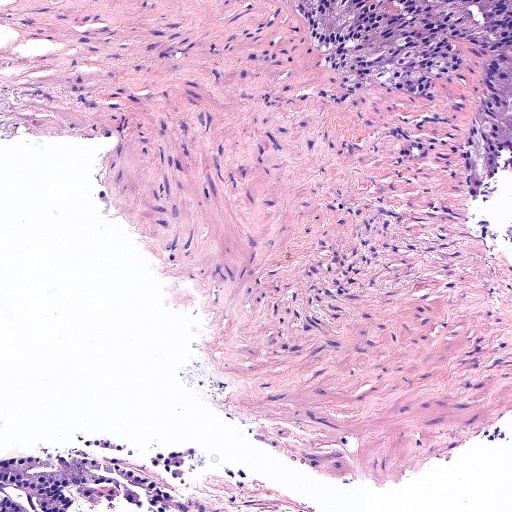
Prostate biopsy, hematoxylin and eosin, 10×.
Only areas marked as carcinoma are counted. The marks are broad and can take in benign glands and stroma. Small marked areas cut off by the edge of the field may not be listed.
Diagnosis: adenocarcinoma
Gleason pattern 4: about 10% of the tissue